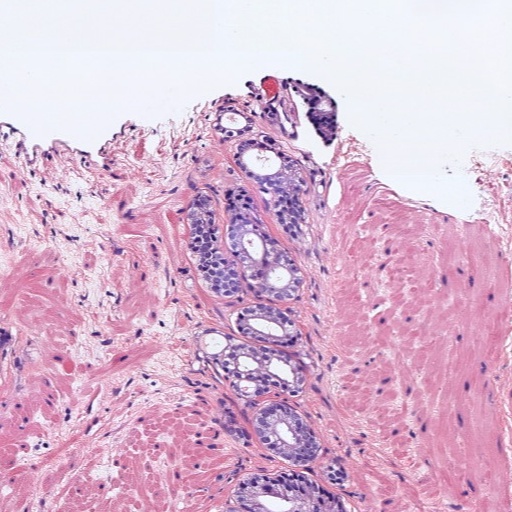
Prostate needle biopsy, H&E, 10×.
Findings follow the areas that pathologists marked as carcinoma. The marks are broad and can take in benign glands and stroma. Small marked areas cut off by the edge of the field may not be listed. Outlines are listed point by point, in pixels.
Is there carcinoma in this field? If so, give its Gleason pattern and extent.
Yes: adenocarcinoma, Gleason pattern 3.
Pattern 3 in about 30% of the tissue.
Pattern 3:
0,295 0,378 4,375 8,368 13,365 13,361 19,355 22,345 21,343 23,341 24,336 24,326 23,322 21,320 22,319 7,298 6,299 4,296
217,94 191,112 170,160 176,241 199,306 200,511 344,511 317,447 323,180 303,135 268,100